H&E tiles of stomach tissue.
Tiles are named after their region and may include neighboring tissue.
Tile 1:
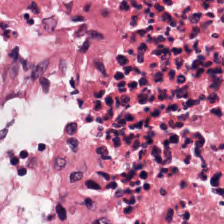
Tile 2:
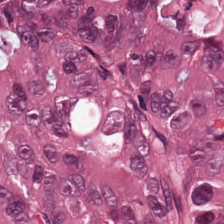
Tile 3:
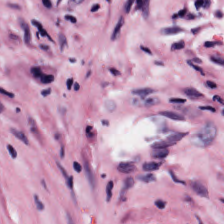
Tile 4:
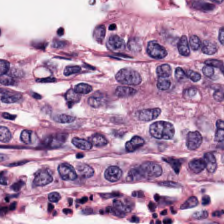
Tile 1: debris.
Tile 2: tumor epithelium.
Tile 3: stroma.
Tile 4: tumor epithelium.